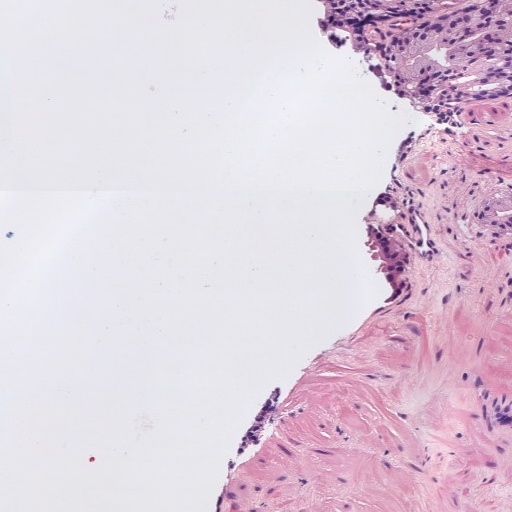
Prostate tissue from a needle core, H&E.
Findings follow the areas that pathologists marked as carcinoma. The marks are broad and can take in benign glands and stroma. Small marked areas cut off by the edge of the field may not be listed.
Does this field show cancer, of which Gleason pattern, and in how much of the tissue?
Yes: adenocarcinoma of the prostate, Gleason pattern 4.
Pattern 4 in about 15% of the tissue.
No cribriform glands.